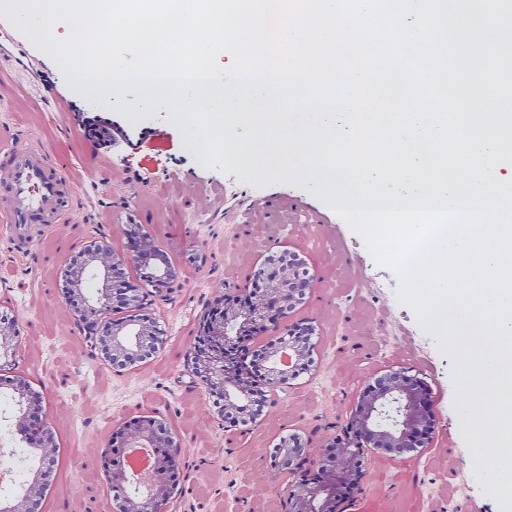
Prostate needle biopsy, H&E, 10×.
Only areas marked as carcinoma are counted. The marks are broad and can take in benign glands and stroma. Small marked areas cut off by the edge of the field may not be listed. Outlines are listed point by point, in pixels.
Diagnosis: prostatic adenocarcinoma
Gleason pattern 3: about 90% of the tissue
Pattern 3:
0,153 0,511 495,511 403,335 265,204 141,153